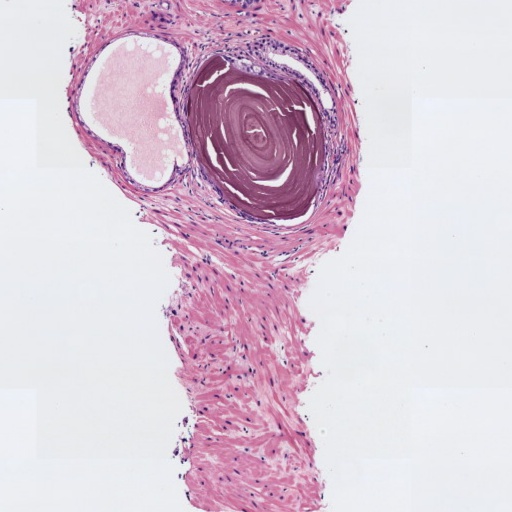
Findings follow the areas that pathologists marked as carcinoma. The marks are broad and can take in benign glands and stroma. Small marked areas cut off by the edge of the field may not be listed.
Prostate needle biopsy, H&E, 10×.
Benign prostatic tissue; no carcinoma.